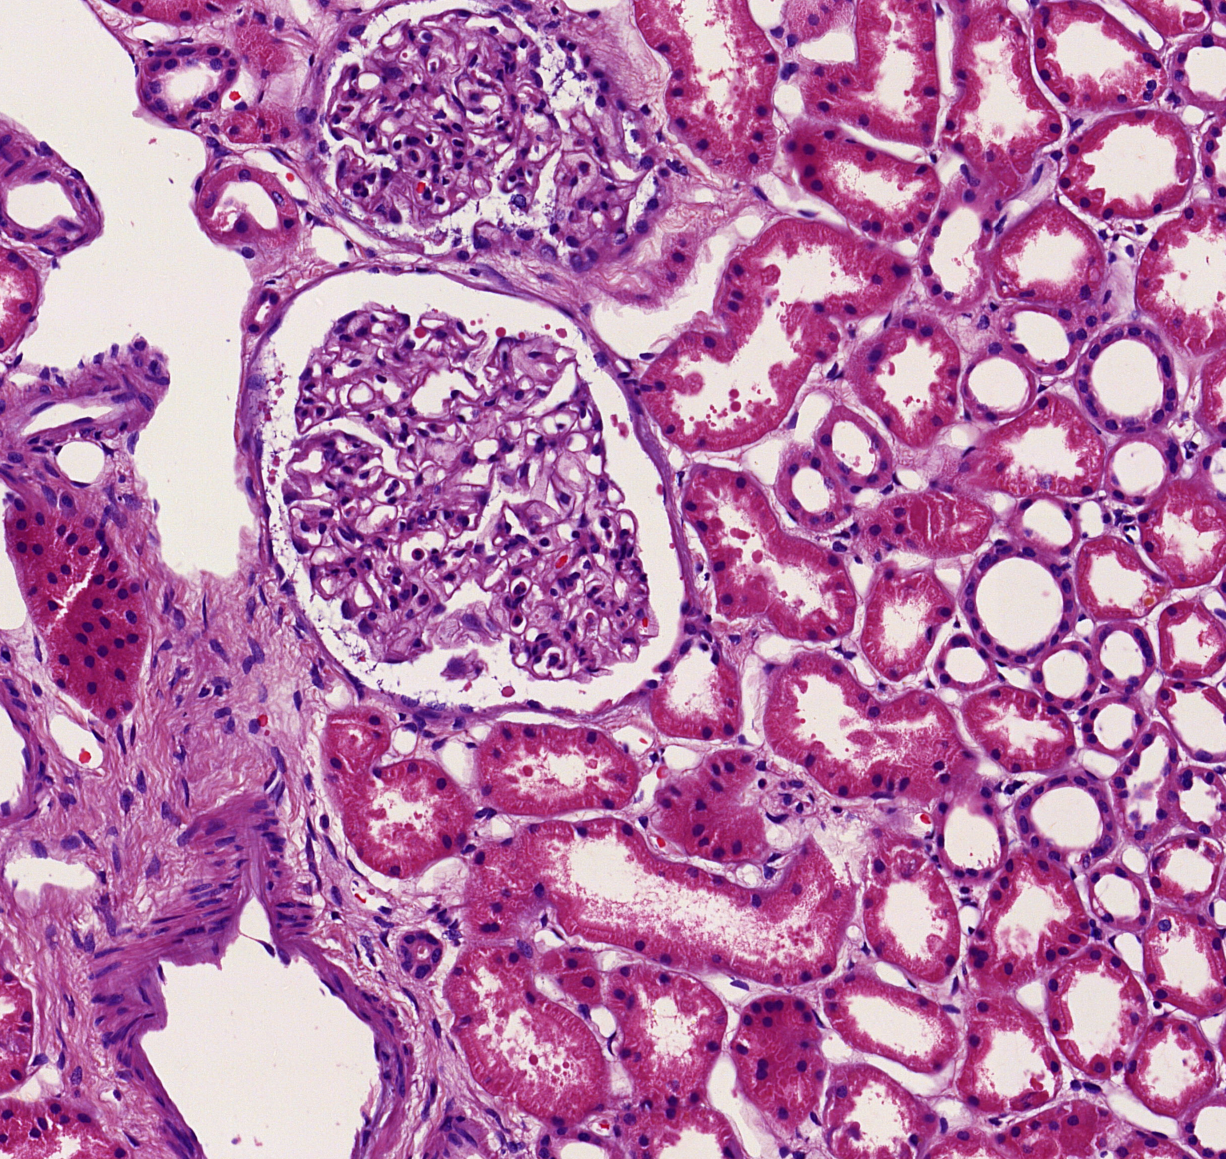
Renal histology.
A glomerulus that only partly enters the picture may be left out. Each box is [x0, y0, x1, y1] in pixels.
2 glomeruli, none sclerosed.
Normal:
- [246, 261, 717, 739]
- [305, 0, 662, 273] (cut by the edge)